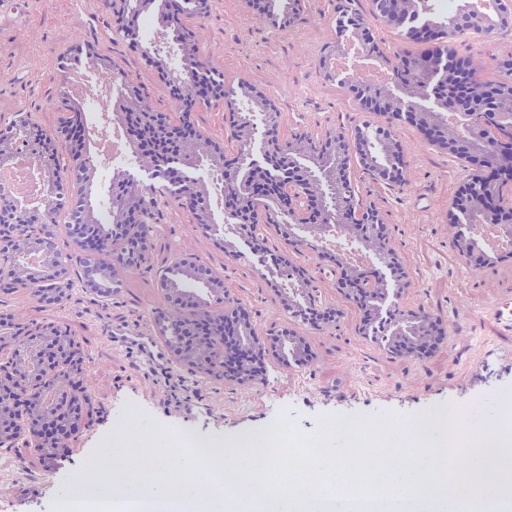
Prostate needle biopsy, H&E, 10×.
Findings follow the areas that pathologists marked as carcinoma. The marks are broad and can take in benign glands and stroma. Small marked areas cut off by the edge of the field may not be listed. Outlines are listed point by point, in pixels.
Adenocarcinoma, Gleason pattern 3 in nearly all of the tissue.
Pattern 3:
(0, 0) (0, 511) (121, 392) (262, 422) (510, 354) (511, 0)